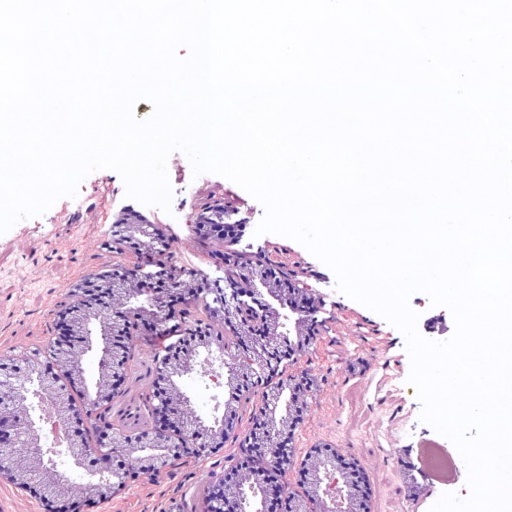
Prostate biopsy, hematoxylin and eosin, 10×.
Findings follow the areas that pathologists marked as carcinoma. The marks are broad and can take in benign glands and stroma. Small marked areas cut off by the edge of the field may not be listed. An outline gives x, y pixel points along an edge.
Adenocarcinoma, Gleason pattern 3 in nearly all of the tissue.
Pattern 3:
0,346 0,511 423,511 418,424 366,314 297,248 249,240 259,208 218,178 172,174 181,224 111,201